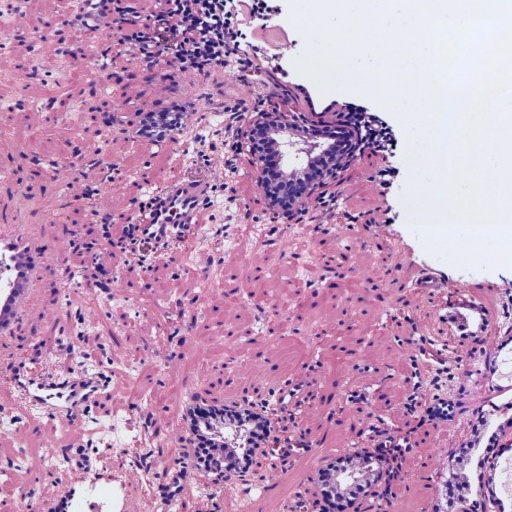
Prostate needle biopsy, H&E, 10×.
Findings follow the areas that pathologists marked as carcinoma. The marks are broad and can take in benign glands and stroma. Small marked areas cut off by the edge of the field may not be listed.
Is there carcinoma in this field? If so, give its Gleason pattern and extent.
Benign prostatic tissue; no carcinoma.